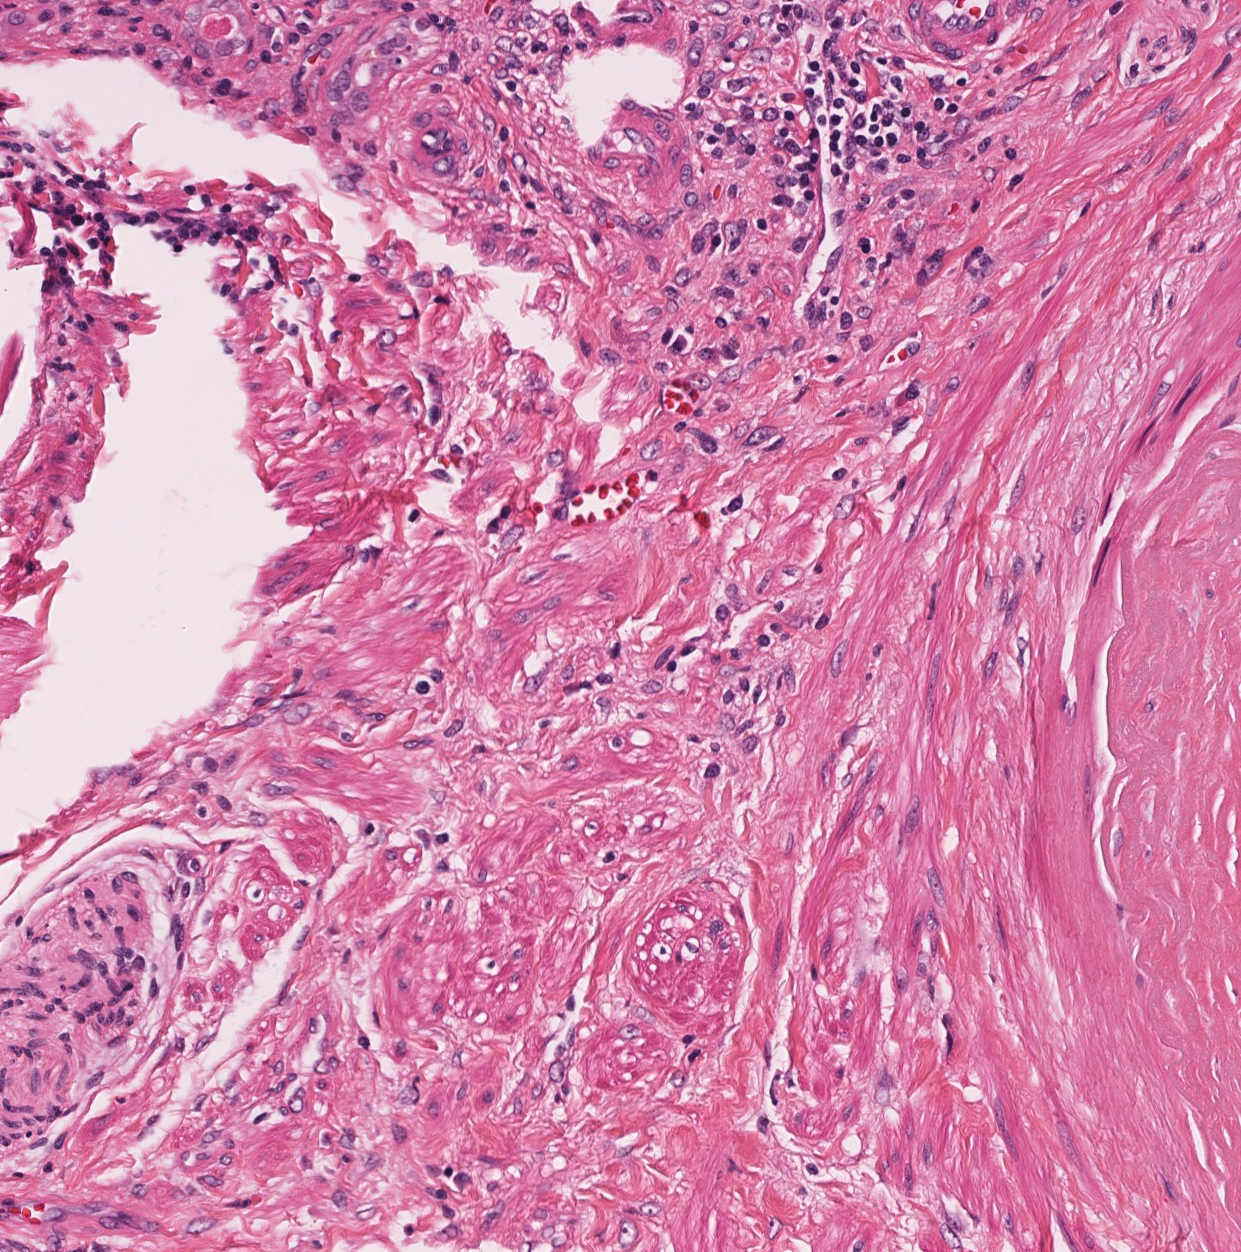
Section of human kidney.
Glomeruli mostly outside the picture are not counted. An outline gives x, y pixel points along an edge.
This field holds no glomerulus.